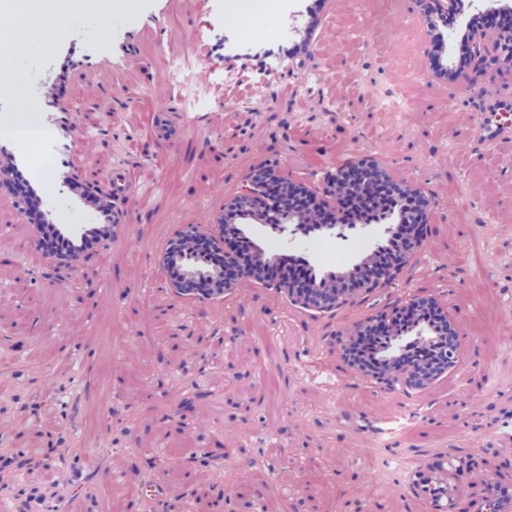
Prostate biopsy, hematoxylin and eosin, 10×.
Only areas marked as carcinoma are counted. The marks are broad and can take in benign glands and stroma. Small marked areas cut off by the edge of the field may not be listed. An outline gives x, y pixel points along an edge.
Benign prostatic tissue; no carcinoma.